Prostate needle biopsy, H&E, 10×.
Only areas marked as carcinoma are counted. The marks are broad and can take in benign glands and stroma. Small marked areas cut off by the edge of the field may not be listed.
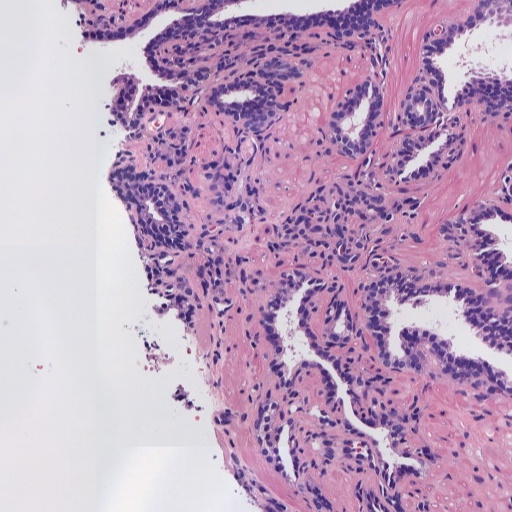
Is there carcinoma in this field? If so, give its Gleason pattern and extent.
No carcinoma. Benign prostate.